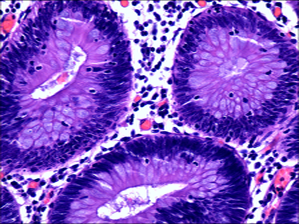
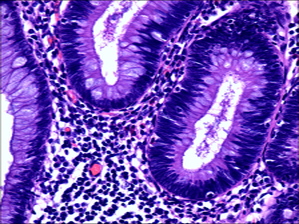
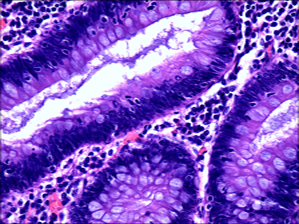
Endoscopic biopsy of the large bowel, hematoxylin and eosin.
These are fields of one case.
Diagnosis: low-grade dysplasia (intraepithelial neoplasia).